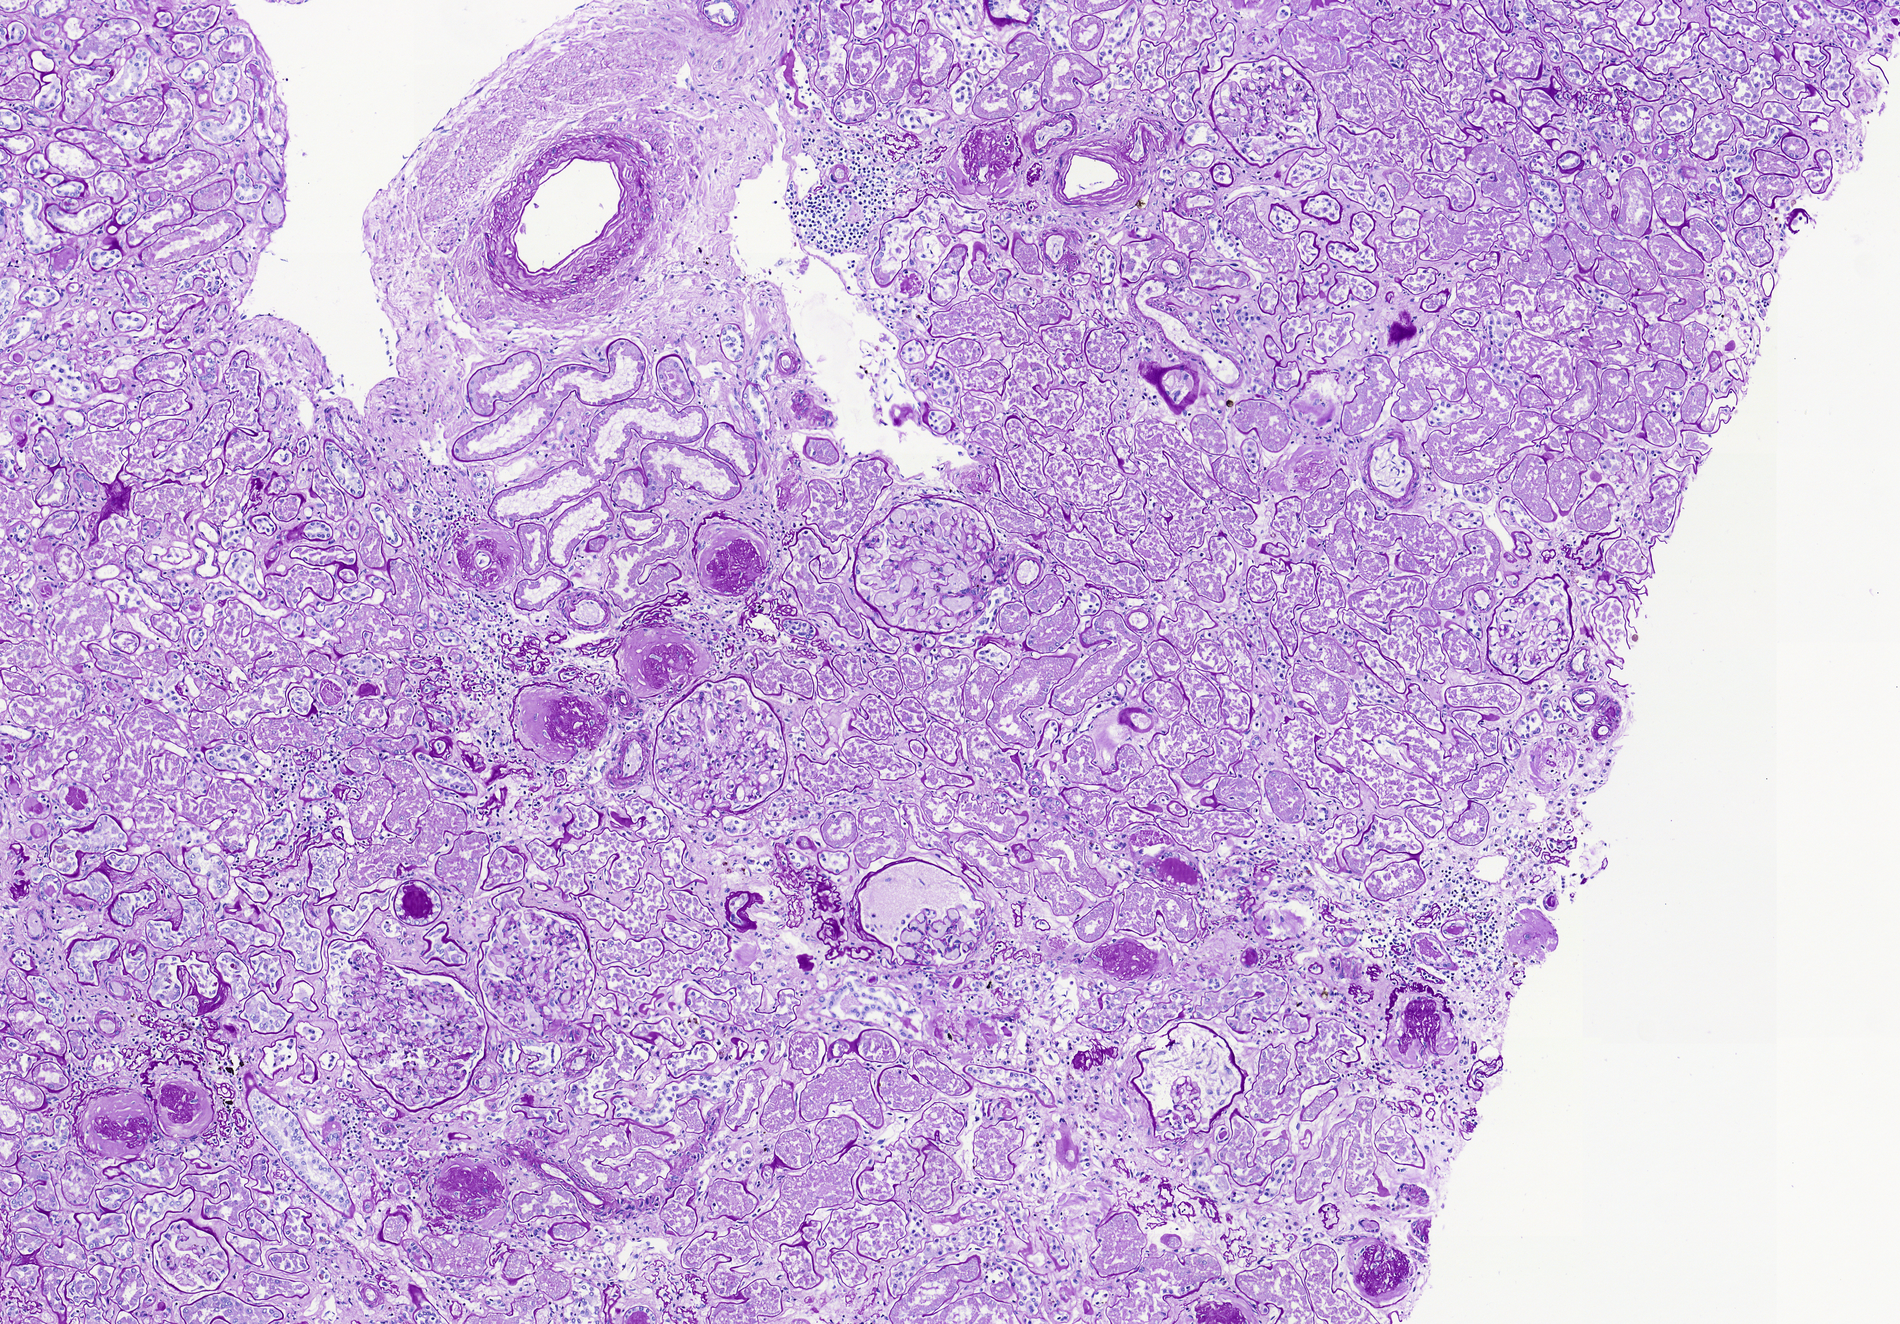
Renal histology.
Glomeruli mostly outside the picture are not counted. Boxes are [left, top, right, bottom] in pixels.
Sclerotic glomerulus: [78, 1093, 149, 1161]
Non-sclerosed glomerulus: [155, 1229, 231, 1291]
Sclerotic glomerulus: [155, 1076, 209, 1135]
Non-sclerosed glomerulus: [327, 940, 489, 1113]
Sclerotic glomerulus: [432, 1151, 510, 1221]
Sclerotic glomerulus: [441, 527, 522, 589]
Non-sclerosed glomerulus: [477, 895, 599, 1032]
Sclerotic glomerulus: [514, 681, 606, 754]
Sclerotic glomerulus: [617, 621, 705, 691]
Non-sclerosed glomerulus: [653, 678, 785, 816]
Sclerotic glomerulus: [687, 523, 767, 597]
Non-sclerosed glomerulus: [849, 860, 990, 965]
Non-sclerosed glomerulus: [858, 500, 1001, 628]
Sclerotic glomerulus: [950, 121, 1027, 192]
Sclerotic glomerulus: [1093, 939, 1159, 977]
Non-sclerosed glomerulus: [1126, 1023, 1243, 1140]
Non-sclerosed glomerulus: [1212, 55, 1327, 164]
Sclerotic glomerulus: [1344, 1236, 1417, 1301]
Non-sclerosed glomerulus: [1363, 433, 1420, 506]
Sclerotic glomerulus: [1389, 988, 1455, 1066]
Non-sclerosed glomerulus: [1488, 577, 1569, 682]
21 glomeruli: 10 non-sclerosed and 11 sclerotic, so 52% are sclerotic.